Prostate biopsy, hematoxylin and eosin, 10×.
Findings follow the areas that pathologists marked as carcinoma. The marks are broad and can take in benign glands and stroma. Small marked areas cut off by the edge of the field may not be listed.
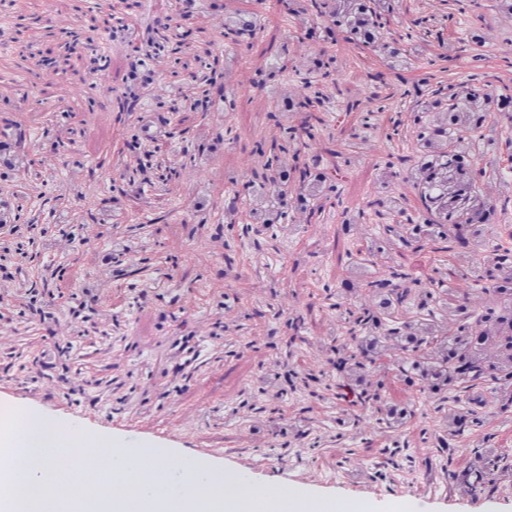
Adenocarcinoma, Gleason pattern 5 in nearly all of the tissue.